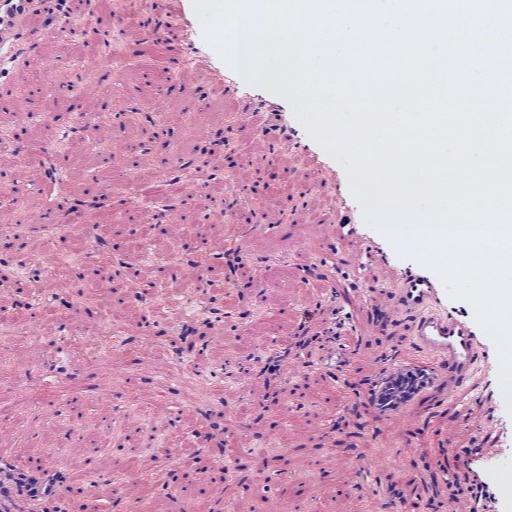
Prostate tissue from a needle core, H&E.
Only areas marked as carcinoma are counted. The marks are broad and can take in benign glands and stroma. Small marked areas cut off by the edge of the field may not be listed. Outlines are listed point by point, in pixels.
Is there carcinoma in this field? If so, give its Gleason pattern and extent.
No carcinoma. Benign prostate.